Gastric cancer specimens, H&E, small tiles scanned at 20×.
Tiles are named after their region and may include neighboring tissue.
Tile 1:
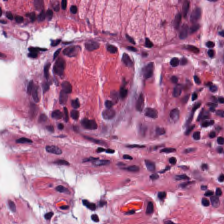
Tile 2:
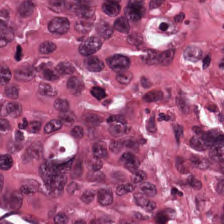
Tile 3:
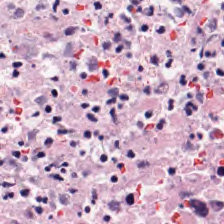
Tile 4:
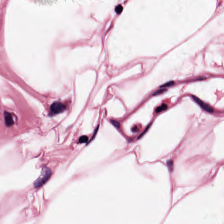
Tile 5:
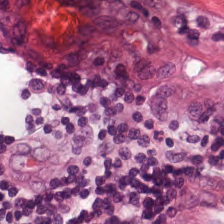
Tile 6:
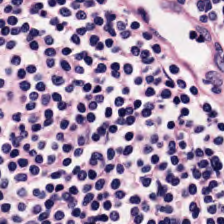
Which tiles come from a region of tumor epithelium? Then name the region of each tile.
Tile 2.
Tile 1: normal gastric mucosa.
Tile 2: tumor epithelium.
Tile 3: debris.
Tile 4: adipose tissue.
Tile 5: lymphocyte aggregate.
Tile 6: lymphocyte aggregate.